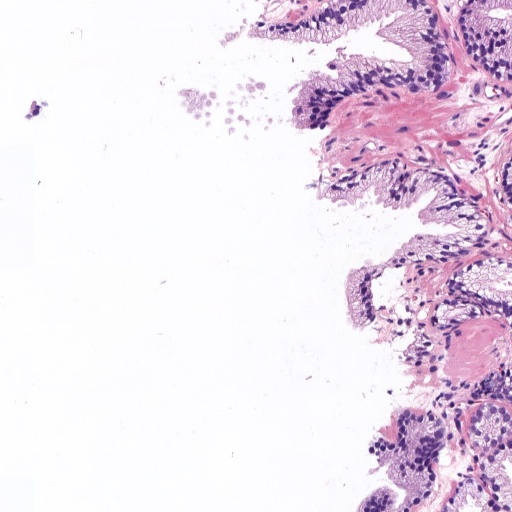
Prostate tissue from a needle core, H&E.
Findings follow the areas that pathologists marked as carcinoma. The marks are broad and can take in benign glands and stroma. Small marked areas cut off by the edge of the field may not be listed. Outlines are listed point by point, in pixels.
Adenocarcinoma, Gleason pattern 3 in nearly all of the tissue.
Pattern 3:
273,4 267,41 332,48 285,89 291,126 316,133 304,187 416,219 385,259 343,276 350,325 398,345 404,387 420,393 367,442 374,486 361,510 511,511 511,0